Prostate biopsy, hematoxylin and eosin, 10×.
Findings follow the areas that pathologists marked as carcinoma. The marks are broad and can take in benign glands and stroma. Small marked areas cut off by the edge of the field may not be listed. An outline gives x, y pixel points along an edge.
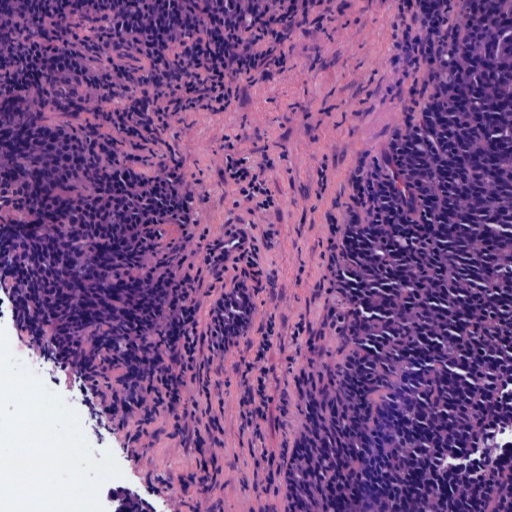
Adenocarcinoma, Gleason pattern 5 in about 20% of the tissue.
Pattern 5:
(5, 104) (0, 238) (21, 324) (96, 407) (135, 415) (170, 385) (200, 330) (184, 189) (119, 139) (28, 102)
(511, 462) (488, 477) (460, 511) (511, 511)